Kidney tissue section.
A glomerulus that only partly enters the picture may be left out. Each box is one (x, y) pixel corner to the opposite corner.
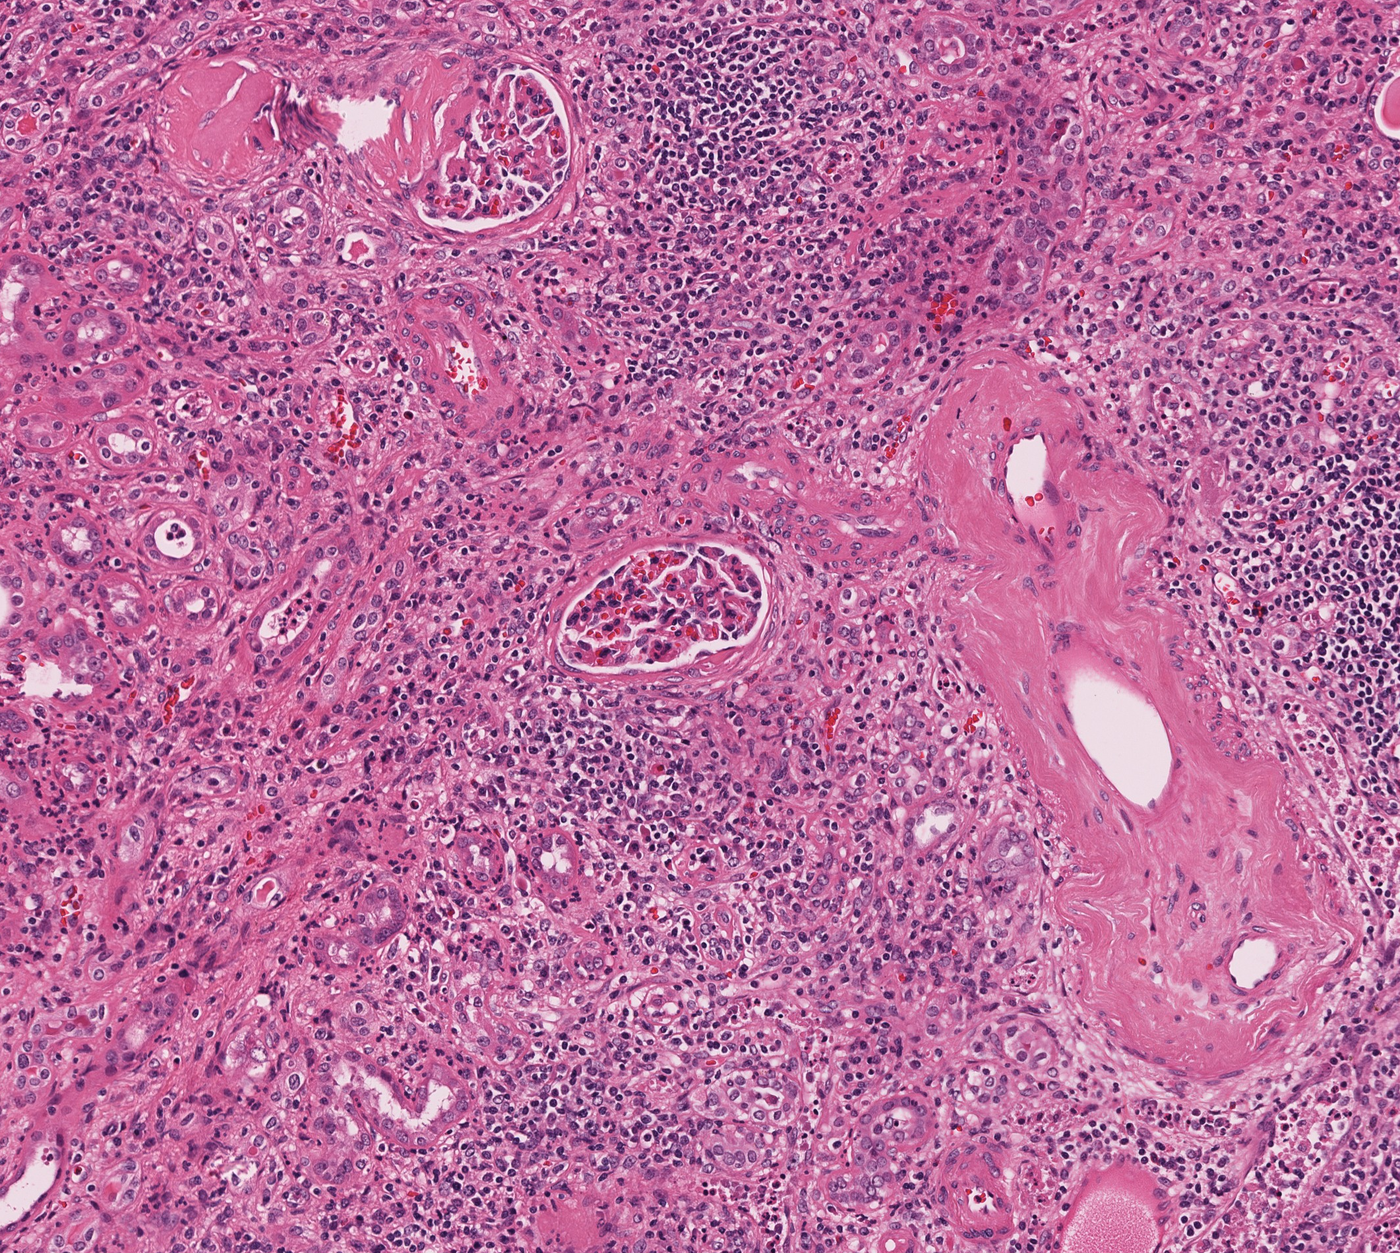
3 glomeruli: 2 normal and 1 sclerosed.
Normal:
- (402, 51) to (594, 245)
- (546, 535) to (785, 701)
Sclerosed:
- (150, 49) to (297, 198)